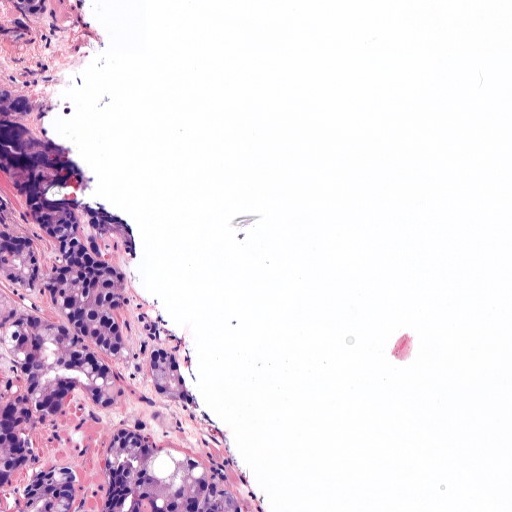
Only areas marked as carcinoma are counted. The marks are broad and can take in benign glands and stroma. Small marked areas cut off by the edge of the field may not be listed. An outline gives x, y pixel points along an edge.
H&E section of a prostate core biopsy.
Prostatic adenocarcinoma, Gleason pattern 4 in about 15% of the tissue.
Pattern 4:
17,391 8,391 0,402 0,493 39,459 31,405
109,432 99,511 246,511 225,479 189,449 155,443 130,427